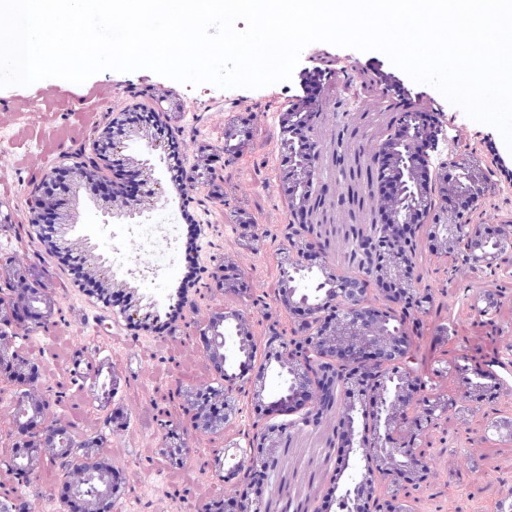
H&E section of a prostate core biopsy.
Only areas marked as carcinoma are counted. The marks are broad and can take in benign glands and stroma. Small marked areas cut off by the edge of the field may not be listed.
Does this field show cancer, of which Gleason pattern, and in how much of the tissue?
Yes: adenocarcinoma, Gleason pattern 3.
Pattern 3 in about 55% of the tissue.